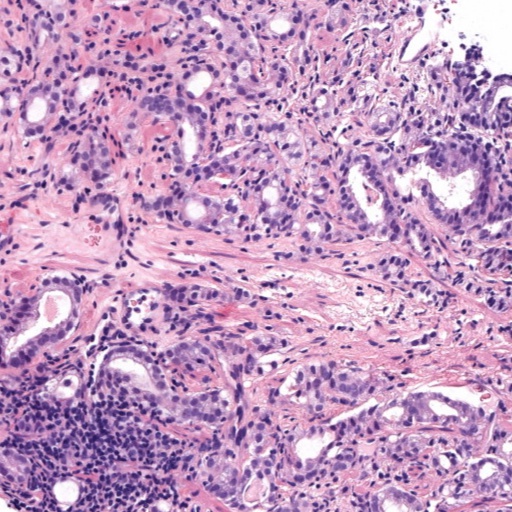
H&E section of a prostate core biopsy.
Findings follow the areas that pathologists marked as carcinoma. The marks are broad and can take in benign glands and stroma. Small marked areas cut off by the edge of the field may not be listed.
Adenocarcinoma of the prostate, Gleason pattern 4 in about 45% of the tissue.